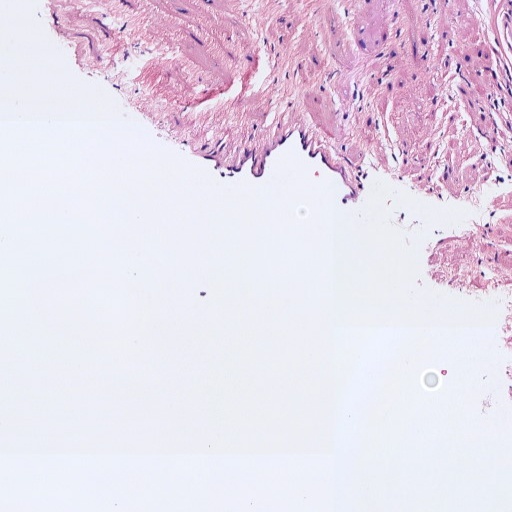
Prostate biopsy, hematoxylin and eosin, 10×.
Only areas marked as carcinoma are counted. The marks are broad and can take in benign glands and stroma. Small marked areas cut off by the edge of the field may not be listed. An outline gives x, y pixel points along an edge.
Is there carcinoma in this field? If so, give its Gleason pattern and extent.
No carcinoma. Benign prostate.